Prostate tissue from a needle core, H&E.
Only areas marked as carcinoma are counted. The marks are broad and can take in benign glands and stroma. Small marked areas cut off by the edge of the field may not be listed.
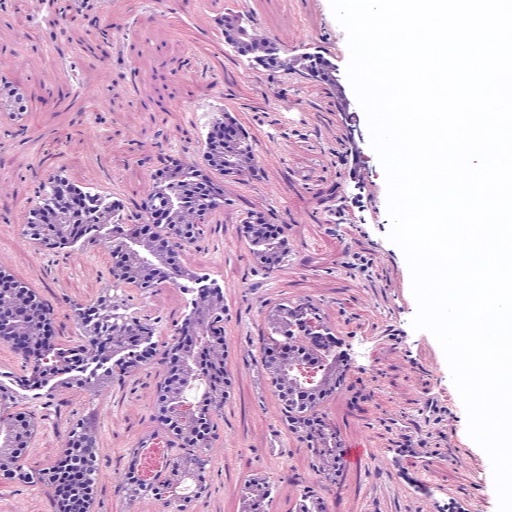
Diagnosis: adenocarcinoma of the prostate
Gleason pattern 4: about 60% of the tissue